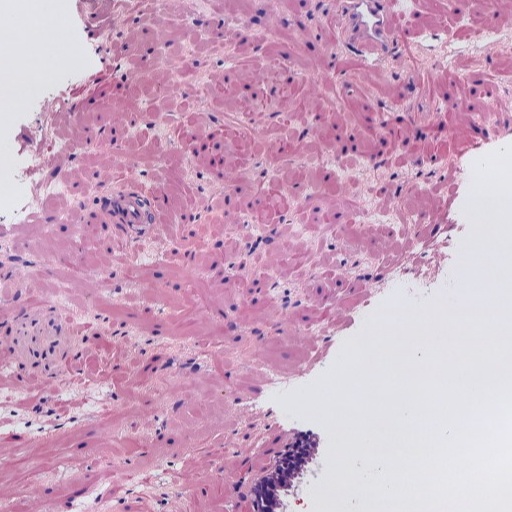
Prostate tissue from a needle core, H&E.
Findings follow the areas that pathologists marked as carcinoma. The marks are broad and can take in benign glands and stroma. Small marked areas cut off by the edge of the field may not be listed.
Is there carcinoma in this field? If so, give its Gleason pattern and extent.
Benign prostatic tissue; no carcinoma.